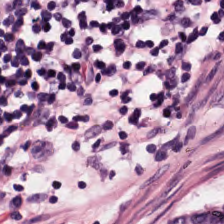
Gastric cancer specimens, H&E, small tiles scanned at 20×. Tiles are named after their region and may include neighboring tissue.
Region of lymphocyte aggregate.
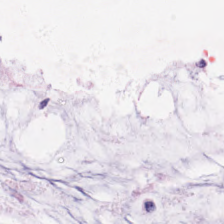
Region of mucus.
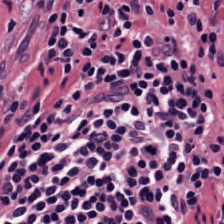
Region of lymphocyte aggregate.
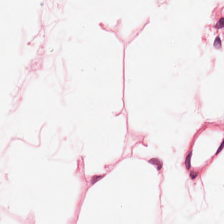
Region of adipose tissue.